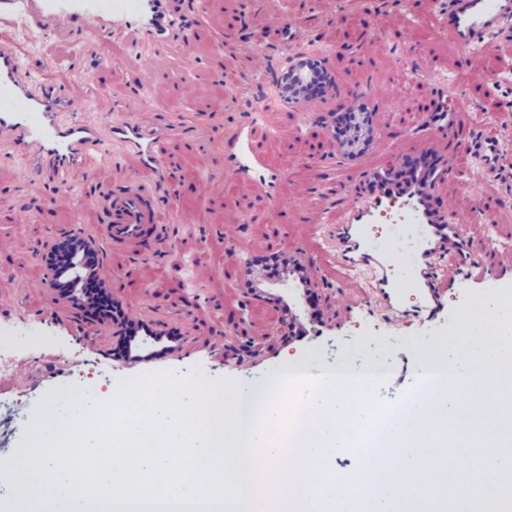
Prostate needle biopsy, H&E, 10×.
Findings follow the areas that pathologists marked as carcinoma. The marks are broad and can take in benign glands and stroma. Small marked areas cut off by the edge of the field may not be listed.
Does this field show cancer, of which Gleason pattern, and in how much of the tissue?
No carcinoma. Benign prostate.